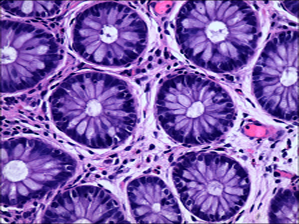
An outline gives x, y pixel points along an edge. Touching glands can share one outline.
Colorectal mucosa, biopsy, H&E.
The tissue shows bland colorectal crypts without dysplasia.
Crypts:
(0, 6) (17, 16) (44, 16) (57, 13) (61, 0) (0, 0)
(0, 21) (0, 92) (31, 87) (49, 75) (57, 64) (59, 49) (53, 36) (29, 24)
(0, 142) (2, 203) (12, 205) (40, 198) (74, 174) (75, 160) (44, 139) (10, 138)
(42, 223) (125, 223) (118, 199) (108, 190) (92, 185) (68, 189) (47, 207)
(53, 90) (51, 121) (80, 144) (114, 148) (130, 134) (135, 123) (132, 98) (125, 82) (116, 76) (74, 72)
(80, 13) (75, 21) (73, 47) (84, 60) (109, 67) (127, 66) (137, 60) (144, 47) (146, 25) (135, 10) (109, 0)
(127, 185) (131, 213) (137, 223) (180, 223) (176, 199) (160, 178) (142, 174)
(187, 73) (163, 83) (157, 100) (158, 116) (173, 139) (194, 146) (210, 142) (232, 125) (235, 113) (225, 90)
(179, 157) (174, 165) (173, 179) (182, 203) (190, 212) (210, 221) (225, 220) (237, 212) (248, 195) (247, 174) (233, 158) (204, 151) (188, 152)
(184, 2) (175, 17) (176, 39) (188, 59) (214, 72) (225, 72) (252, 57) (256, 21) (244, 0)
(288, 31) (261, 51) (253, 67) (253, 88) (266, 110) (298, 122) (298, 31)
(281, 188) (271, 199) (268, 210) (269, 223) (298, 223) (298, 191) (293, 192)